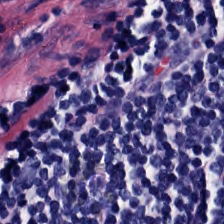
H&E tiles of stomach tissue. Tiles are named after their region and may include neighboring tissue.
Tissue class: lymphocyte aggregate.